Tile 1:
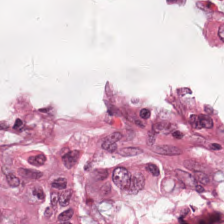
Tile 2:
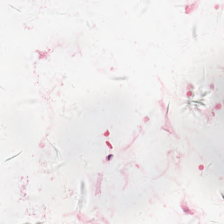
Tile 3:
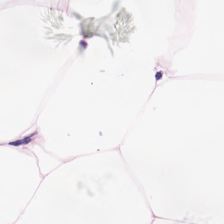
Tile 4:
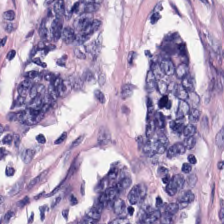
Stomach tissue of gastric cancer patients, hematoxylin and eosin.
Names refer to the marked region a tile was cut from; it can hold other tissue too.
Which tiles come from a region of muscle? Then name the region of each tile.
None of them.
Tile 1: tumor epithelium.
Tile 2: mucus.
Tile 3: adipose tissue.
Tile 4: tumor epithelium.